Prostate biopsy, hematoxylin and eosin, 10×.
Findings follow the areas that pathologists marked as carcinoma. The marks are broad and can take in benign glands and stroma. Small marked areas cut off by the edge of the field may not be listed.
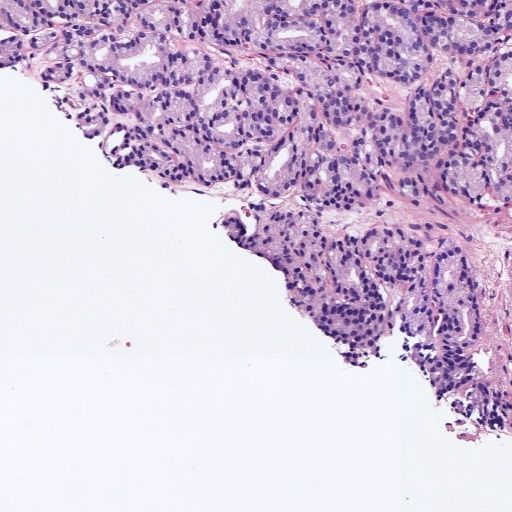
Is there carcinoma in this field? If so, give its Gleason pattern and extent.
Yes: adenocarcinoma of the prostate, Gleason pattern 4.
Pattern 4 in nearly all of the tissue.
Cribriform pattern: absent.